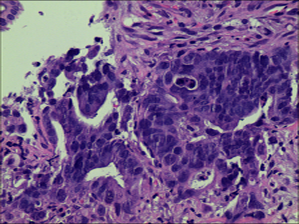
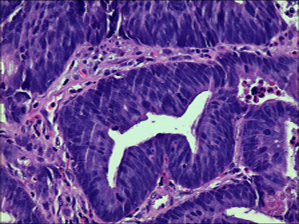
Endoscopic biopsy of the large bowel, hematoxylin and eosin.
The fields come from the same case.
Diagnosis: colorectal adenocarcinoma.